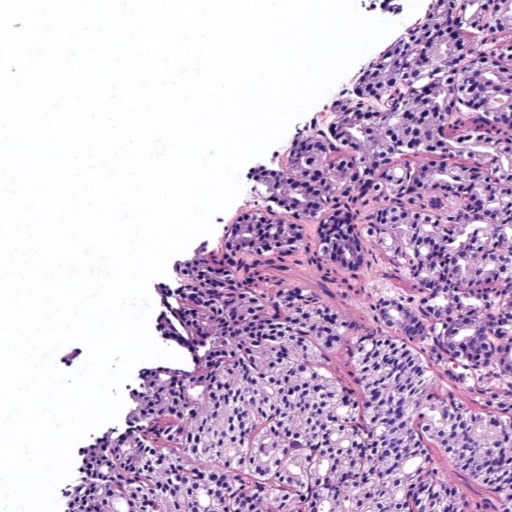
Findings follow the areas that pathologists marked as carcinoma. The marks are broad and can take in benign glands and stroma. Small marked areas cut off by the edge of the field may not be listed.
H&E section of a prostate core biopsy.
Diagnosis: adenocarcinoma of the prostate
Gleason pattern 4: about 85% of the tissue